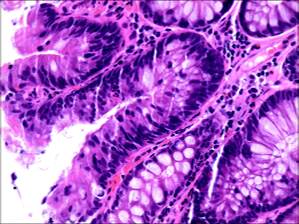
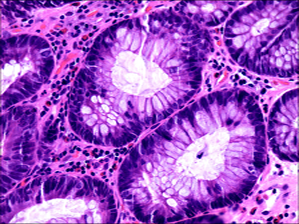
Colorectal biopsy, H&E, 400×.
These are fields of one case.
Impression: low-grade intraepithelial neoplasia.